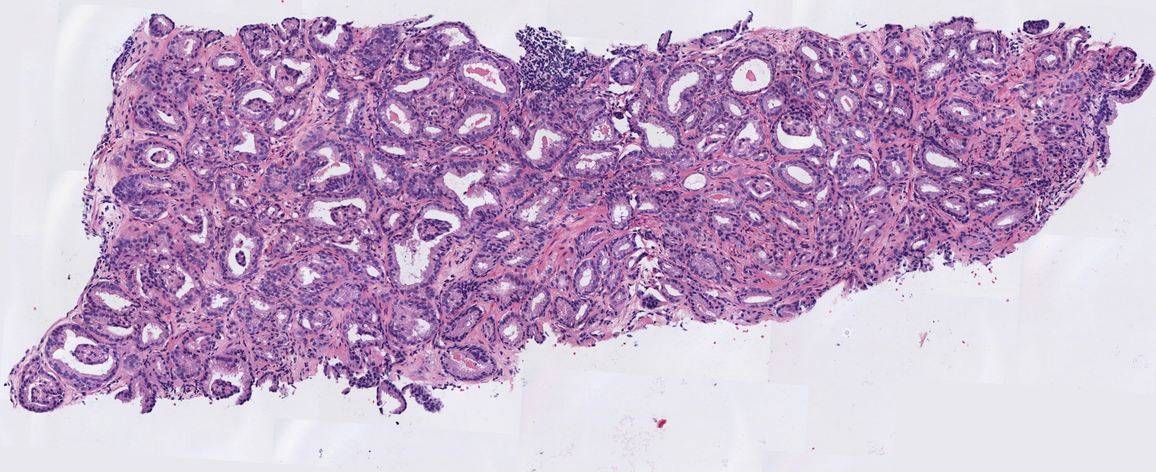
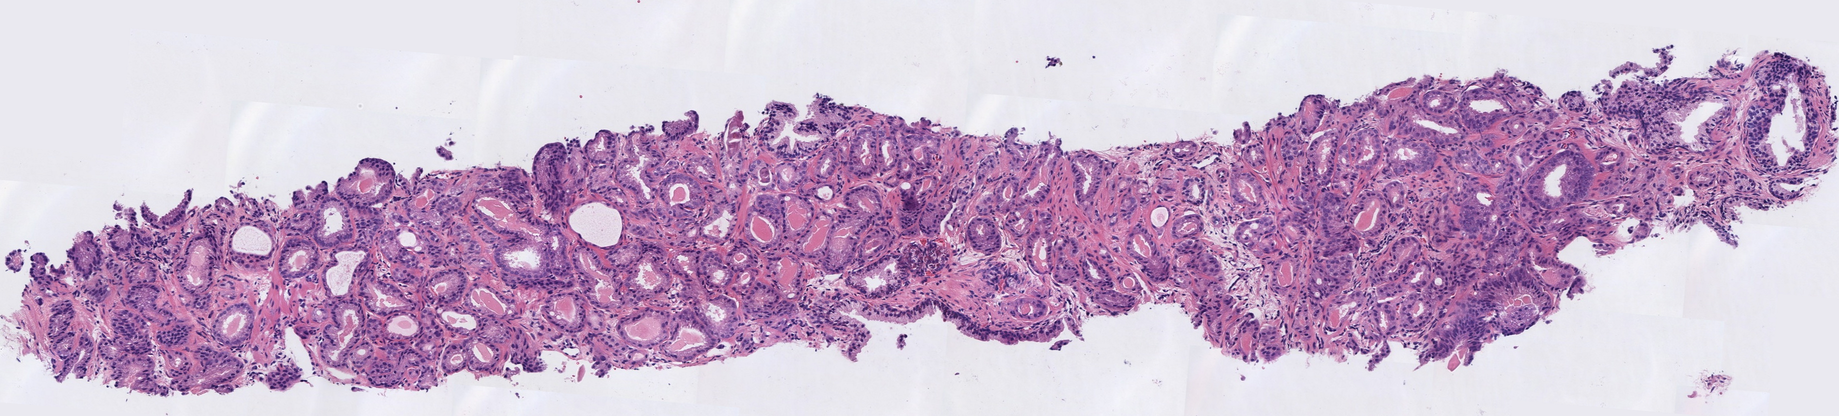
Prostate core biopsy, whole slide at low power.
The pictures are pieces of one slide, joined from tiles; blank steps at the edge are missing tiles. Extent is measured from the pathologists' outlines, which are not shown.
Prostatic adenocarcinoma. The tumor in these pieces is Gleason pattern 3 and involves about 85% of the tissue.
The biopsy was reported as Gleason score 3+4=7, grade group 2.